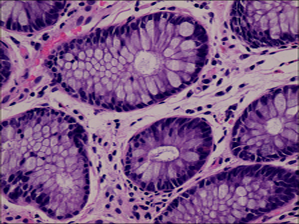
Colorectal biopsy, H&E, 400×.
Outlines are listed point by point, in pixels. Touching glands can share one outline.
Crypts:
(0, 25) (18, 31) (40, 29) (55, 22) (64, 0) (0, 0)
(1, 122) (0, 195) (54, 218) (79, 212) (88, 197) (87, 133) (71, 116) (48, 107)
(207, 35) (187, 14) (155, 12) (73, 39) (52, 70) (83, 101) (116, 111) (144, 107) (190, 83) (204, 63)
(210, 127) (199, 118) (164, 118) (140, 128) (127, 143) (126, 175) (135, 185) (152, 190) (180, 185) (203, 164) (211, 146)
(298, 176) (270, 165) (230, 168) (180, 193) (155, 223) (247, 223) (298, 194)
(298, 84) (280, 87) (244, 109) (231, 135) (233, 154) (268, 161) (298, 151)
(233, 1) (234, 29) (248, 44) (270, 46) (298, 40) (298, 0)
Findings: bland colorectal crypts without dysplasia.